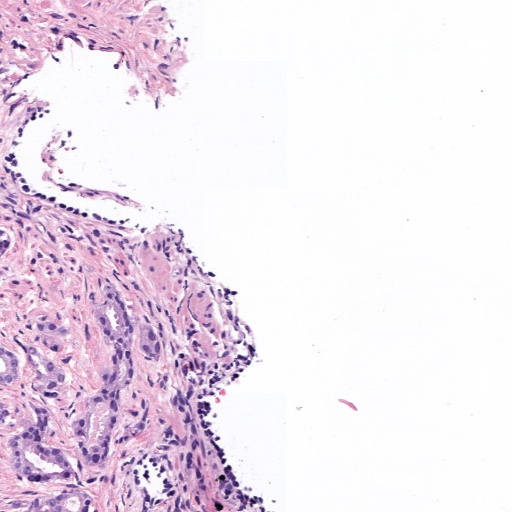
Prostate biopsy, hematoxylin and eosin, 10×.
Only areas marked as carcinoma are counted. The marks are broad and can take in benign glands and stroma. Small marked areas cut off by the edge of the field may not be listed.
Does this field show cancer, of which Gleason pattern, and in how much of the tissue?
Yes: adenocarcinoma, Gleason patterns 4 and 3.
Pattern 4 in about 10% and pattern 3 in about 10% of the tissue.